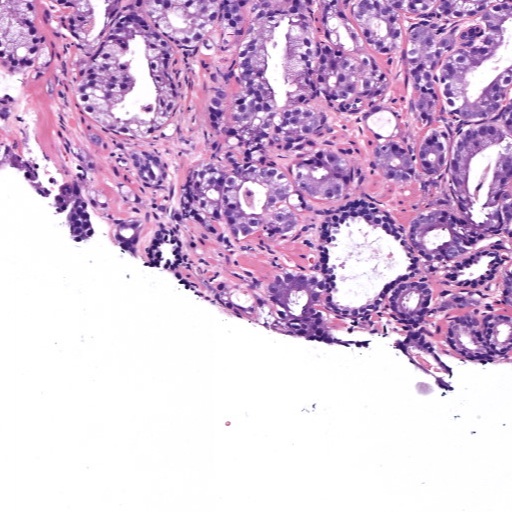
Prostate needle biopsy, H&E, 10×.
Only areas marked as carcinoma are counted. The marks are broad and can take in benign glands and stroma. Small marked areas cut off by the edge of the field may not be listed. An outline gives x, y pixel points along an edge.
Prostatic adenocarcinoma, Gleason pattern 3 in about 40% of the tissue.
Pattern 3:
336,0 380,56 399,53 416,27 471,31 447,53 447,82 352,119 376,148 298,156 290,179 330,215 274,286 272,314 319,337 327,312 362,326 392,313 413,335 449,336 467,359 511,360 511,61 499,61 511,0